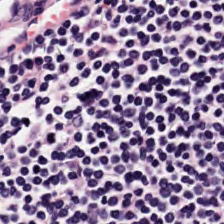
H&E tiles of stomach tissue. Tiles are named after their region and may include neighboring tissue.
Lymphocyte aggregate.
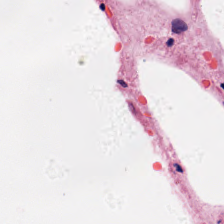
Adipose tissue.
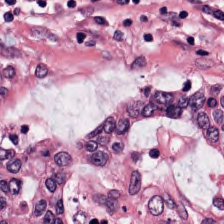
Tumor epithelium.
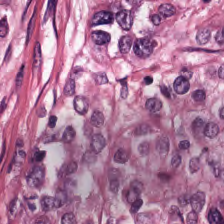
Tumor epithelium.